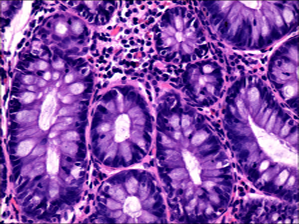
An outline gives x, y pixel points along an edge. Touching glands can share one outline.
Colorectal mucosa, biopsy, H&E.
Epithelium:
(21, 0) (0, 0) (0, 31) (8, 25) (21, 6)
(67, 12) (35, 28) (11, 81) (7, 150) (23, 223) (59, 223) (56, 212) (79, 200) (93, 76) (82, 57) (85, 24)
(62, 0) (79, 15) (98, 25) (105, 24) (116, 7) (116, 0)
(153, 177) (146, 170) (128, 170) (108, 178) (98, 188) (95, 211) (83, 223) (166, 223)
(116, 86) (98, 101) (90, 139) (98, 160) (110, 166) (127, 166) (147, 152) (151, 119) (137, 91) (131, 86)
(167, 9) (154, 25) (154, 40) (158, 59) (183, 63) (202, 56) (207, 47) (202, 43) (198, 21) (184, 7)
(171, 90) (157, 107) (156, 165) (175, 220) (208, 223) (228, 206) (230, 164) (205, 118)
(210, 60) (191, 64) (182, 73) (183, 91) (198, 106) (214, 102) (221, 86) (220, 67)
(199, 0) (219, 38) (237, 49) (263, 48) (298, 29) (298, 0)
(242, 78) (228, 89) (223, 110) (238, 164) (257, 188) (298, 201) (298, 123) (257, 76)
(235, 214) (235, 217) (241, 223) (298, 223) (298, 203) (245, 199) (241, 200) (240, 207)
(294, 36) (273, 53) (267, 75) (284, 101) (298, 113) (298, 36)
Impression: low-grade dysplasia (intraepithelial neoplasia).